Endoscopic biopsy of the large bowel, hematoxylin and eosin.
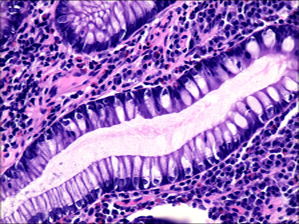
Findings: bland colorectal crypts without dysplasia.